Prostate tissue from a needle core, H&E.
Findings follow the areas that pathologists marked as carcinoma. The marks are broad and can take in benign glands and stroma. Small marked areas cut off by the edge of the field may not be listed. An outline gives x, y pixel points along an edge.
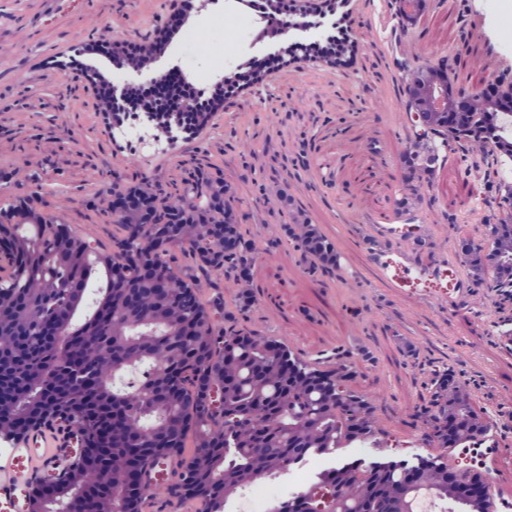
Adenocarcinoma, Gleason pattern 4 in about 45% and pattern 5 in about 5% of the tissue.
There is a cribriform component.
Pattern 4:
0,187 0,446 22,457 4,511 247,511 257,482 324,456 262,511 499,511 468,464 378,427 345,369 217,311 180,254 190,181 110,153 39,193
391,0 383,22 383,35 385,37 414,37 420,35 422,29 425,28 425,15 429,0
445,57 416,65 408,76 407,92 419,120 427,127 417,131 404,146 401,177 411,187 422,186 433,178 447,159 446,135 456,127 481,138 481,196 485,210 481,223 488,232 485,258 491,268 492,289 488,292 494,294 511,284 511,173 507,172 507,164 511,163 511,142 498,134 494,114 499,111 511,112 511,92 503,87 511,69 503,67 479,91 461,96 451,82 448,70 450,58
Pattern 5:
207,162 207,165 215,171 218,185 210,191 209,202 212,207 205,209 201,216 201,228 204,232 199,238 191,239 191,245 200,263 197,267 207,278 211,296 216,306 225,317 236,317 233,309 227,305 228,295 222,276 225,263 226,275 234,280 232,298 242,318 246,318 254,308 258,298 258,292 255,288 254,265 250,258 256,246 253,240 246,237 235,227 237,207 229,176 217,163
273,185 273,195 298,226 299,236 295,235 293,229 283,219 278,220 281,231 295,242 299,250 305,252 324,267 336,272 342,271 342,257 338,248 328,234 313,219 304,200 291,186
452,365 442,372 426,403 417,412 411,413 407,420 400,421 407,430 421,430 420,425 426,423 431,431 424,432 423,439 441,451 462,439 480,439 490,430 489,424 475,409 467,387 456,379